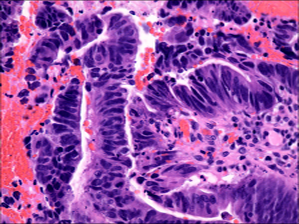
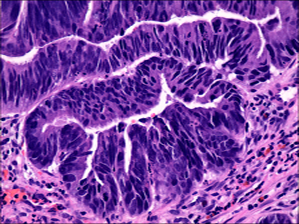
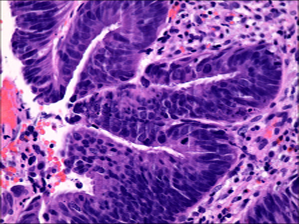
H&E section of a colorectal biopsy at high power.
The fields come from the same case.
Impression: colorectal adenocarcinoma.